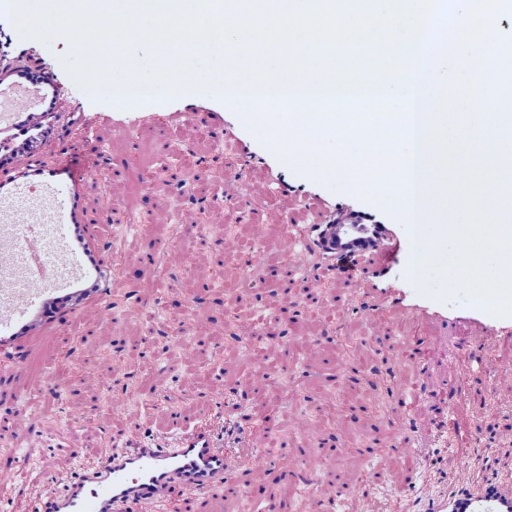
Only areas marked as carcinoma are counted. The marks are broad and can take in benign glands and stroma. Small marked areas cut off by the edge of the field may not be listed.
Prostate tissue from a needle core, H&E.
No carcinoma. Benign prostate.